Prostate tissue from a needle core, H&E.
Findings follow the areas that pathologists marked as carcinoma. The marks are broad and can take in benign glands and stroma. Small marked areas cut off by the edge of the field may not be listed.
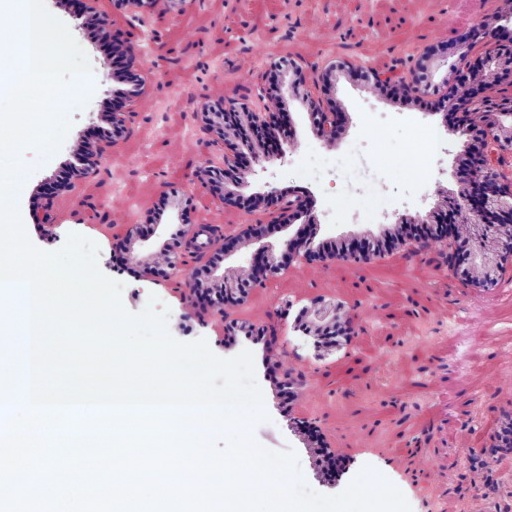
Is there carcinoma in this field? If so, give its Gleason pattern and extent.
No carcinoma. Benign prostate.